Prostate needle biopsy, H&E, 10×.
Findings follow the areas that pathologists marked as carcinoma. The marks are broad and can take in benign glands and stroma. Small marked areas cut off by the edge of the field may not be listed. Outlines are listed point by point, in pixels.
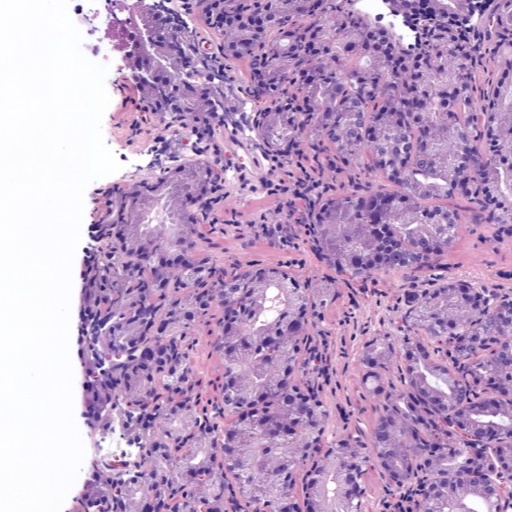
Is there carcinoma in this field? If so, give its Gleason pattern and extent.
Yes: adenocarcinoma, Gleason pattern 4.
Pattern 4 in nearly all of the tissue.
No cribriform glands.
Pattern 4:
101,0 151,163 98,251 89,511 511,511 511,0